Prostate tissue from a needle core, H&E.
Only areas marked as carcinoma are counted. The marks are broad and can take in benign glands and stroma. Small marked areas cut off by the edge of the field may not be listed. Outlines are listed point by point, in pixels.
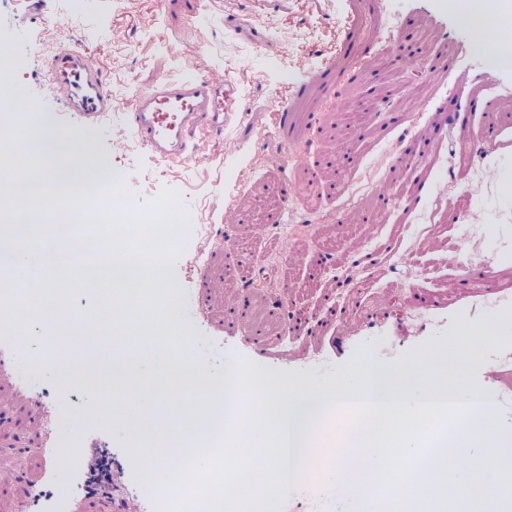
No carcinoma. Benign prostate.